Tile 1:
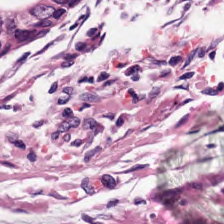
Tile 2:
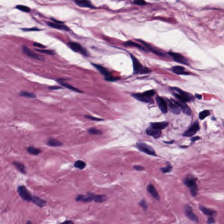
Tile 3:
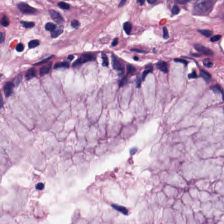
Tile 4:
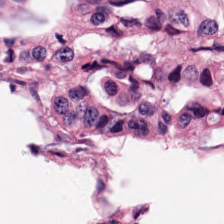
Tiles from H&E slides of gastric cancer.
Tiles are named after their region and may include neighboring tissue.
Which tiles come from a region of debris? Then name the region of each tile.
None of them.
Tile 1: stroma.
Tile 2: smooth muscle.
Tile 3: normal gastric mucosa.
Tile 4: tumor epithelium.